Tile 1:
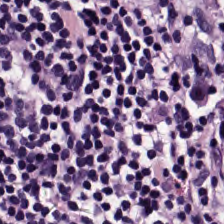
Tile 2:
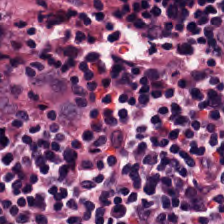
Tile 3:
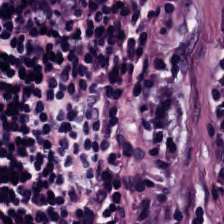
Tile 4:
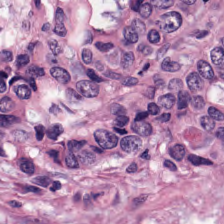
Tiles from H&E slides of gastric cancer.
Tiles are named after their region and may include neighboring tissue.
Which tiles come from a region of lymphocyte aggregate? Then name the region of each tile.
Tiles 1, 2 and 3.
Tile 1: lymphocyte aggregate.
Tile 2: lymphocyte aggregate.
Tile 3: lymphocyte aggregate.
Tile 4: tumor epithelium.